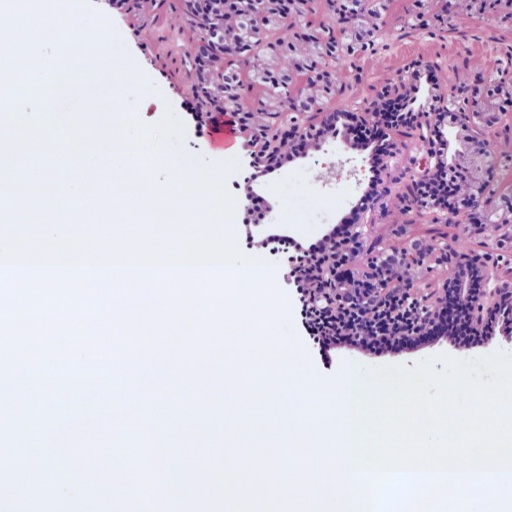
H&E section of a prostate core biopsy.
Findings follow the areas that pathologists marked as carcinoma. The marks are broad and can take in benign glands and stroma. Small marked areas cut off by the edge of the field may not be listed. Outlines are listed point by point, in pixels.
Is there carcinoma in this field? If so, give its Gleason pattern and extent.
Yes: adenocarcinoma of the prostate, Gleason pattern 5.
Pattern 5 in about 20% of the tissue.
Pattern 5:
(171, 0) (208, 57) (203, 85) (210, 101) (274, 133) (294, 129) (334, 100) (345, 81) (342, 71) (384, 31) (397, 0)